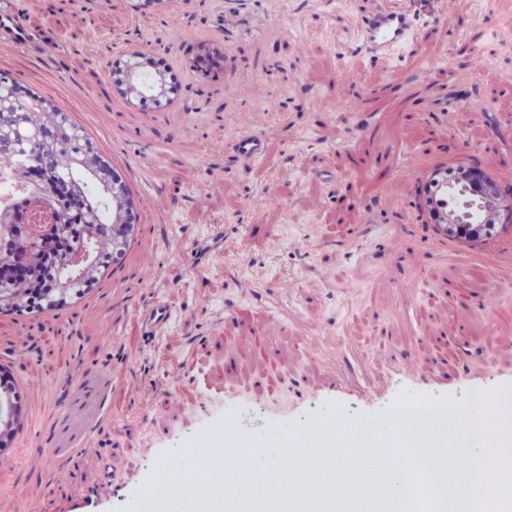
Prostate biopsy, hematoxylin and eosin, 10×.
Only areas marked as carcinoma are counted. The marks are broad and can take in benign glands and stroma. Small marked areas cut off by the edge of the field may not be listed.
Diagnosis: prostatic adenocarcinoma
Gleason pattern 4: about 10% of the tissue
Gleason pattern 3: about 5% of the tissue
Cribriform pattern: absent.